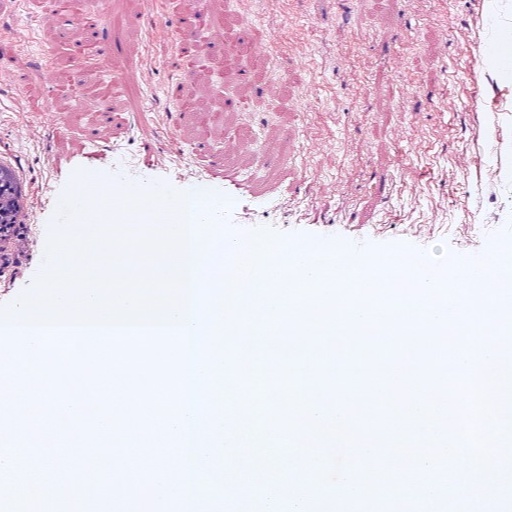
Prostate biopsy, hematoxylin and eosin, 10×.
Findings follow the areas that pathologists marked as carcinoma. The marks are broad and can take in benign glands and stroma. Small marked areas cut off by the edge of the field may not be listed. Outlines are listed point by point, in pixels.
Diagnosis: adenocarcinoma
Gleason pattern 3: about 5% of the tissue
Pattern 3:
8,132 0,132 0,298 12,291 32,266 40,242 36,241 39,216 48,209 39,160 25,142